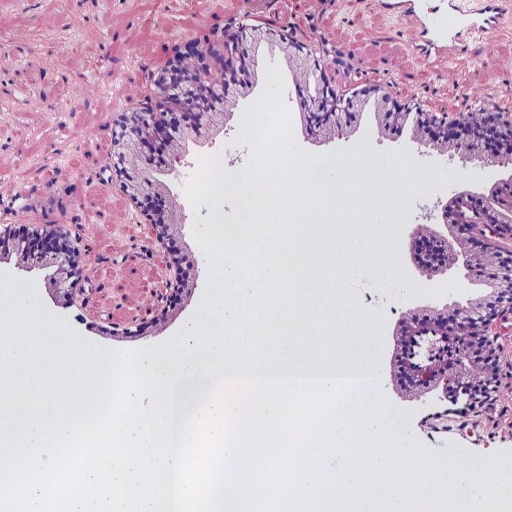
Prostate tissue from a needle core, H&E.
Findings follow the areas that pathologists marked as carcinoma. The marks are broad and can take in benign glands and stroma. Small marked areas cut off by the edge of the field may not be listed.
Benign prostatic tissue; no carcinoma.